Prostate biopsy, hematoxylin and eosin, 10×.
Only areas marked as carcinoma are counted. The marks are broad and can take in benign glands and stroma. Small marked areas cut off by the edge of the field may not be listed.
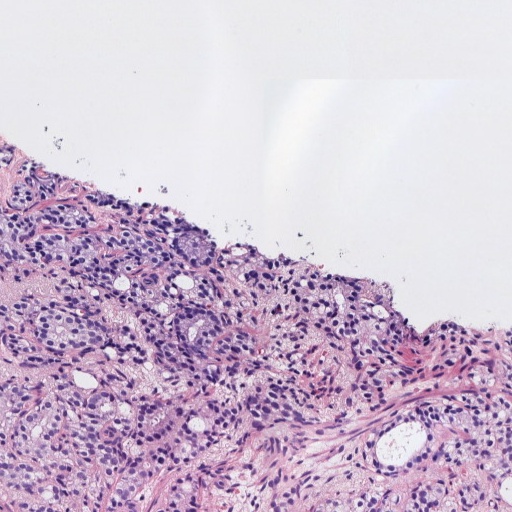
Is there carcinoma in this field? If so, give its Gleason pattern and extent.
Yes: adenocarcinoma of the prostate, Gleason pattern 4.
Pattern 4 in about 90% of the tissue.
No cribriform glands.